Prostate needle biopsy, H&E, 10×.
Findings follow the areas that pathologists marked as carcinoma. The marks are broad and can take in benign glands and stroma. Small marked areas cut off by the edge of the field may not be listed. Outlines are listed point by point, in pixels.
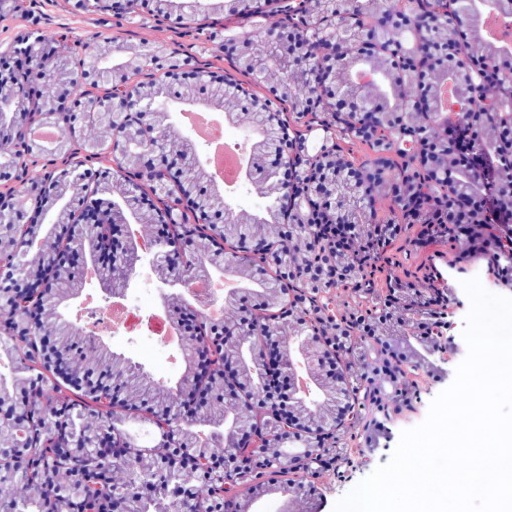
Diagnosis: prostatic adenocarcinoma
Gleason pattern 4: nearly all of the tissue
Pattern 4:
0,0 0,511 298,511 427,357 423,240 511,252 511,0 286,0 225,55